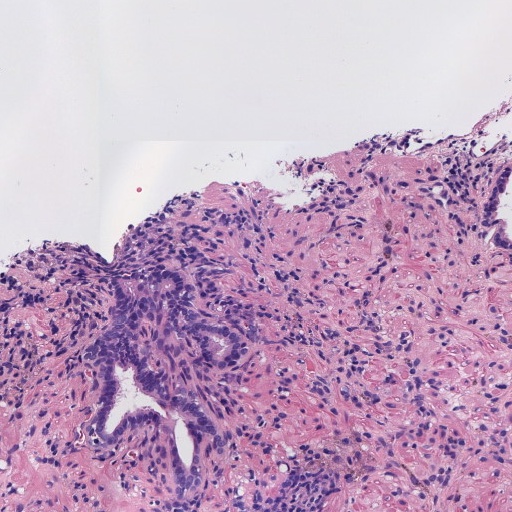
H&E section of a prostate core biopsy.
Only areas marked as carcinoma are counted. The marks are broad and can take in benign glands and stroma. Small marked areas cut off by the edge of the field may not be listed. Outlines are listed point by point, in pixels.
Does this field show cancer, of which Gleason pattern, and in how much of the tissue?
No carcinoma. Benign prostate.